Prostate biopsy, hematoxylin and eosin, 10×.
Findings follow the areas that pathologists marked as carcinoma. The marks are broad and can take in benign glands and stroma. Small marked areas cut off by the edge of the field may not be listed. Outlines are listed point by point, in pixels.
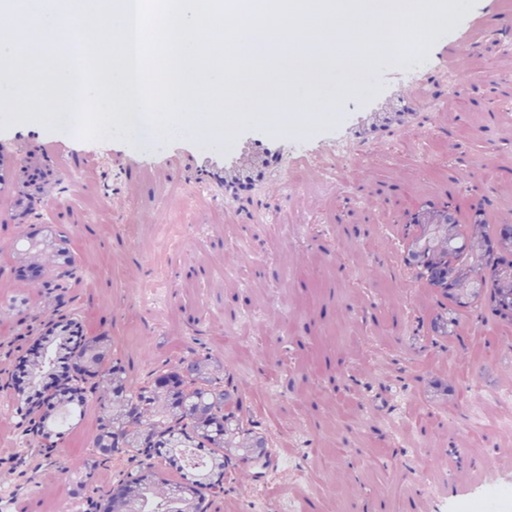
Adenocarcinoma of the prostate, Gleason pattern 4 in about 30% of the tissue.
Pattern 4:
(0, 140) (0, 201) (7, 219) (23, 226) (5, 251) (2, 269) (7, 282) (33, 283) (25, 295) (0, 297) (0, 368) (31, 341) (10, 375) (15, 401) (10, 430) (32, 439) (39, 459) (47, 462) (87, 406) (100, 408) (94, 440) (66, 480) (65, 503) (78, 504) (120, 449) (126, 456) (115, 489) (99, 511) (202, 511) (227, 471) (257, 487) (268, 482) (278, 463) (252, 424) (247, 396) (223, 349) (203, 347) (182, 370) (158, 370) (145, 380) (125, 362) (111, 362) (112, 334) (89, 325) (75, 307) (86, 288) (86, 263) (65, 225) (47, 215) (41, 195) (50, 174) (46, 148) (33, 145) (5, 191) (7, 148)
(487, 195) (474, 203) (467, 240) (460, 221) (452, 212) (431, 209) (414, 215) (418, 231) (406, 243) (407, 261) (416, 270) (414, 280) (437, 289) (455, 306) (453, 311) (437, 314) (429, 323) (434, 337) (451, 340) (452, 348) (441, 366) (430, 371) (425, 379) (426, 404) (460, 395) (460, 385) (447, 379) (447, 371) (461, 344) (455, 332) (461, 324) (470, 319) (474, 321) (479, 338) (483, 338) (483, 331) (489, 326) (487, 309) (511, 326) (511, 223) (500, 226) (504, 250) (499, 254) (493, 246) (483, 212) (486, 206) (494, 203)